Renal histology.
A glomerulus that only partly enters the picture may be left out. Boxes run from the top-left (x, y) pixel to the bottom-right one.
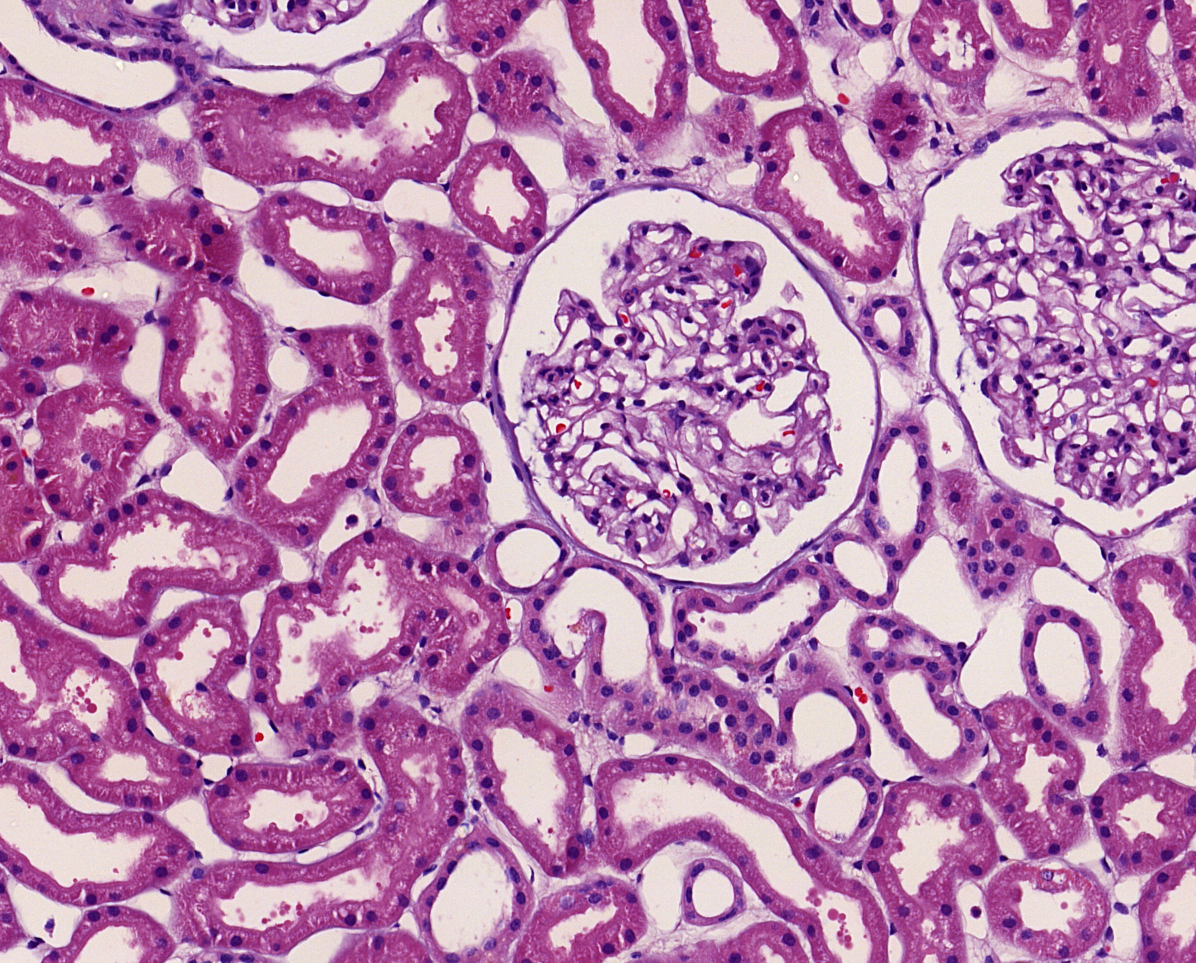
2 glomeruli, none sclerosed.
Normal:
- (504, 170) to (883, 607)
- (906, 104) to (1195, 561) (cut by the edge)